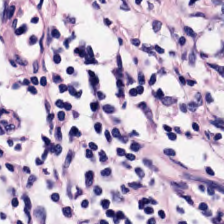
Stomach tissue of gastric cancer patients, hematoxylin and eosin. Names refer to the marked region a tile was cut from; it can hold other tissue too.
Region of lymphocyte aggregate.
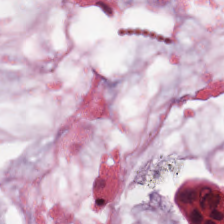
Region of mucus.
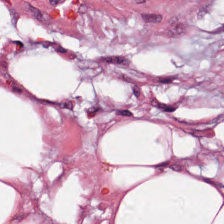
Region of adipose tissue.
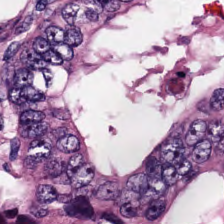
Region of tumor epithelium.
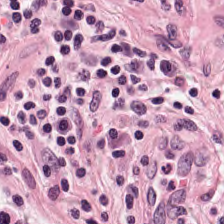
Region of lymphocyte aggregate.
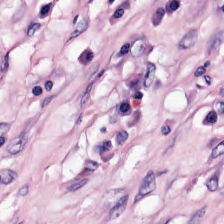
Region of stroma.